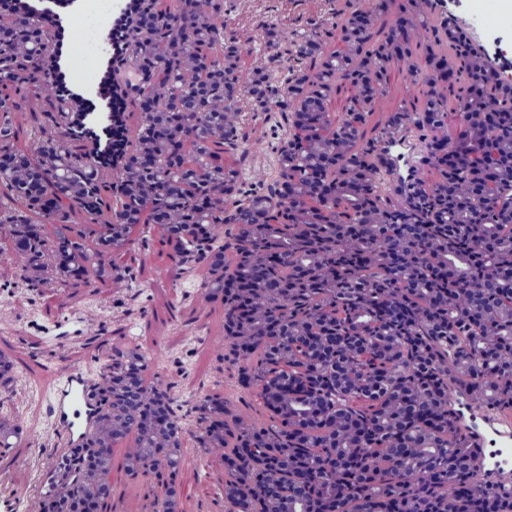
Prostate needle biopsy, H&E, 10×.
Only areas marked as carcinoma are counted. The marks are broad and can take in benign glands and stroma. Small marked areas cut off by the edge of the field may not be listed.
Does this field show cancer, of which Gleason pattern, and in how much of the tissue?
Yes: adenocarcinoma of the prostate, Gleason patterns 4 and 5.
Pattern 4 in about 35% and pattern 5 in about 35% of the tissue.
Cribriform pattern: absent.